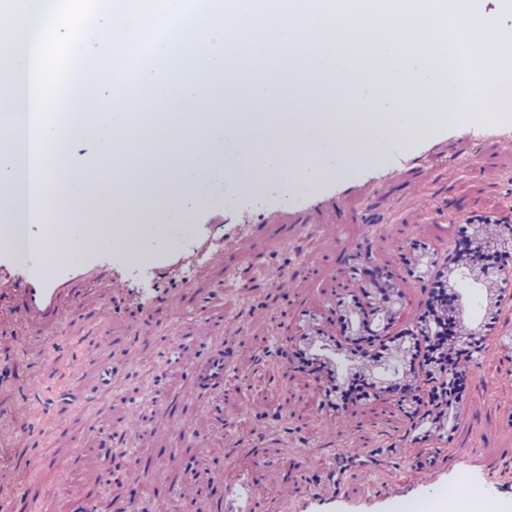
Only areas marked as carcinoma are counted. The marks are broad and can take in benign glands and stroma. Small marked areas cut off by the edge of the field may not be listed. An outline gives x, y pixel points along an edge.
H&E section of a prostate core biopsy.
Prostatic adenocarcinoma, Gleason pattern 4 in about 25% of the tissue.
Pattern 4:
(506, 212) (469, 215) (445, 248) (427, 234) (402, 239) (393, 259) (382, 253) (378, 230) (368, 226) (335, 257) (335, 268) (355, 284) (331, 294) (318, 310) (302, 310) (289, 345) (289, 366) (297, 375) (326, 384) (324, 412) (360, 414) (395, 401) (404, 429) (397, 450) (447, 448) (460, 432) (477, 357) (495, 366) (511, 387) (511, 313) (491, 336) (511, 288)